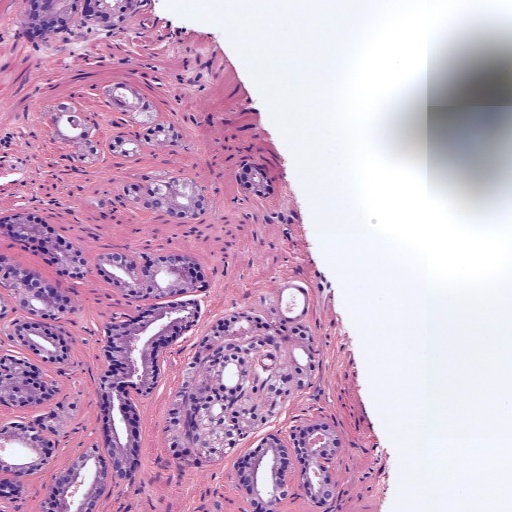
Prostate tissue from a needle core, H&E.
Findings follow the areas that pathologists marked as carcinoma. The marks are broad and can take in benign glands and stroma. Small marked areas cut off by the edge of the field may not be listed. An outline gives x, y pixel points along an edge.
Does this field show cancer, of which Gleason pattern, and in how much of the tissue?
Yes: adenocarcinoma, Gleason patterns 3 and 4.
Pattern 3 in about 35% and pattern 4 in about 10% of the tissue.
Pattern 3:
(0, 201) (0, 511) (304, 511) (347, 499) (351, 452) (328, 417) (268, 430) (205, 476) (148, 470) (140, 425) (168, 354) (207, 306) (207, 260) (184, 245) (127, 254)
Pattern 4:
(320, 333) (301, 324) (278, 326) (241, 303) (208, 317) (186, 346) (163, 395) (163, 443) (171, 457) (207, 469) (261, 428) (298, 409) (323, 370) (326, 350)